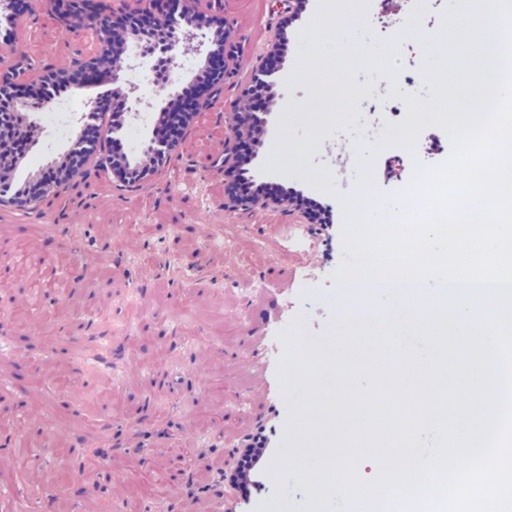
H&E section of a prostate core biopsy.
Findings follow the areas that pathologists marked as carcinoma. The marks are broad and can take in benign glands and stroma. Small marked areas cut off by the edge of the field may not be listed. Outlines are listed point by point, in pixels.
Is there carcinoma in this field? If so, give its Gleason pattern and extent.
Benign prostatic tissue; no carcinoma.